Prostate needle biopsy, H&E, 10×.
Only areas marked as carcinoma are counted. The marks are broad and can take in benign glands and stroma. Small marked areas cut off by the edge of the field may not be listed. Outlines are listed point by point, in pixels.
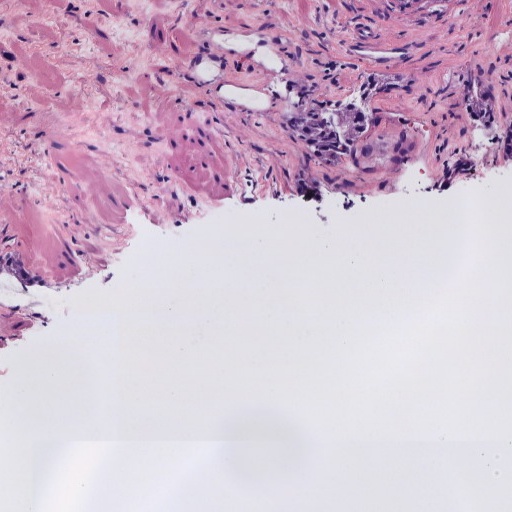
Adenocarcinoma of the prostate, Gleason pattern 3 in about 15% of the tissue.
Pattern 3:
(511, 49) (494, 59) (411, 64) (386, 77) (366, 79) (296, 116) (284, 129) (282, 142) (297, 160) (313, 166) (357, 161) (377, 174) (390, 174) (408, 161) (415, 123) (379, 101) (399, 99) (415, 109) (461, 103) (487, 127) (504, 127) (502, 90) (511, 76)
(360, 0) (370, 9) (387, 14) (417, 14) (425, 17) (430, 23) (440, 23) (442, 20) (451, 18) (461, 10) (468, 9) (470, 5) (479, 0)